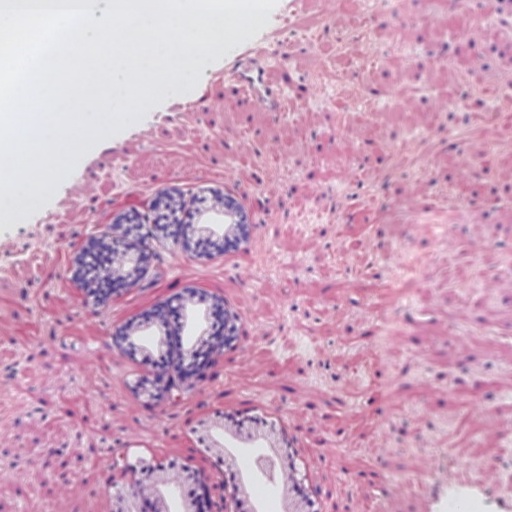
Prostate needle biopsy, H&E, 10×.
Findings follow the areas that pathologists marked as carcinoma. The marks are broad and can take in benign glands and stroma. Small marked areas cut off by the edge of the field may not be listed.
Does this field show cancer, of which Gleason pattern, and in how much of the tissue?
No carcinoma. Benign prostate.